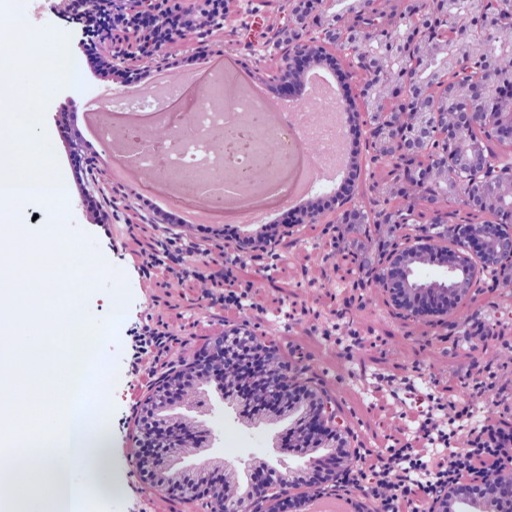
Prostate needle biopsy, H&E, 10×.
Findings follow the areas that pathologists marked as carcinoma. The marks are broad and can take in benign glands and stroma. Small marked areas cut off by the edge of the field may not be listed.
Adenocarcinoma of the prostate, Gleason pattern 4 in about 15% of the tissue.
No cribriform glands.